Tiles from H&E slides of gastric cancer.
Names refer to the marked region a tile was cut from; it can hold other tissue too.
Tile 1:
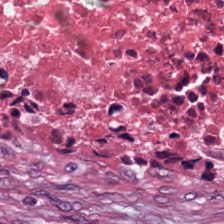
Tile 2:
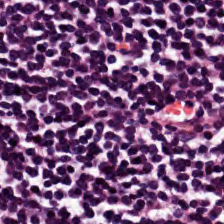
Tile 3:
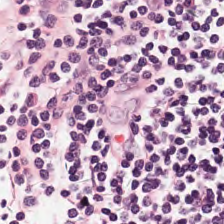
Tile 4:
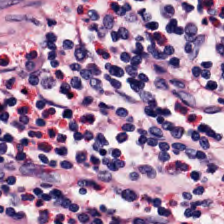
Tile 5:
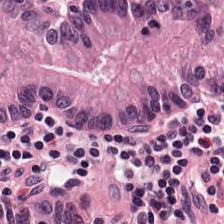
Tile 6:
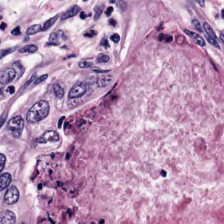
Tile 1: debris.
Tile 2: lymphocyte aggregate.
Tile 3: lymphocyte aggregate.
Tile 4: lymphocyte aggregate.
Tile 5: normal mucosa.
Tile 6: debris.